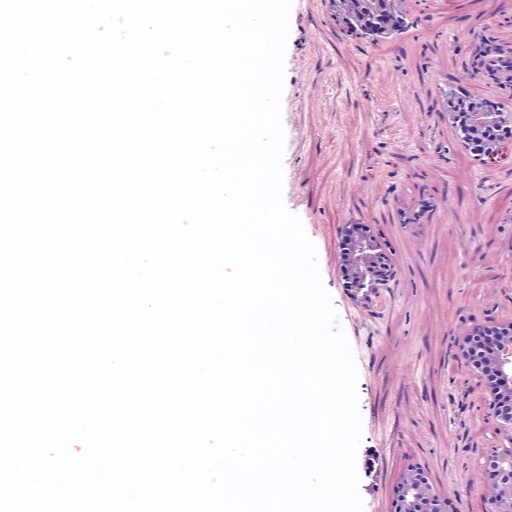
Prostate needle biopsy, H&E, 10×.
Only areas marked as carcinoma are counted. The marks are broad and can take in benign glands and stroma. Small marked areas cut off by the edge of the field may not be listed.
Prostatic adenocarcinoma, Gleason pattern 4 in about 10% of the tissue.